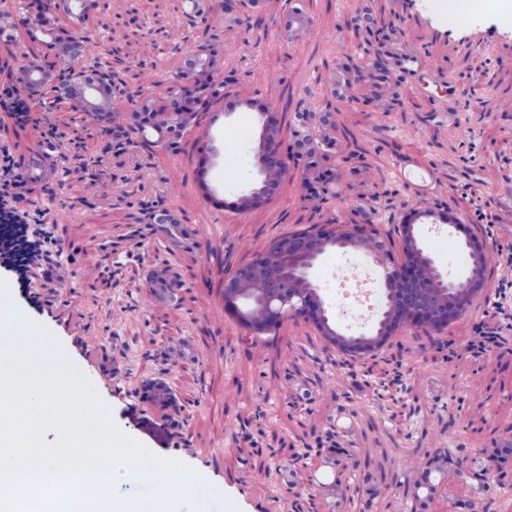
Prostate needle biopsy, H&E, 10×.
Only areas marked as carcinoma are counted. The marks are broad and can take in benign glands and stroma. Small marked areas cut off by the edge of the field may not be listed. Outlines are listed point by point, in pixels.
Diagnosis: adenocarcinoma of the prostate
Gleason pattern 4: about 85% of the tissue
Pattern 4:
(0, 0) (0, 161) (221, 465) (276, 511) (511, 511) (511, 147) (429, 120) (332, 0)